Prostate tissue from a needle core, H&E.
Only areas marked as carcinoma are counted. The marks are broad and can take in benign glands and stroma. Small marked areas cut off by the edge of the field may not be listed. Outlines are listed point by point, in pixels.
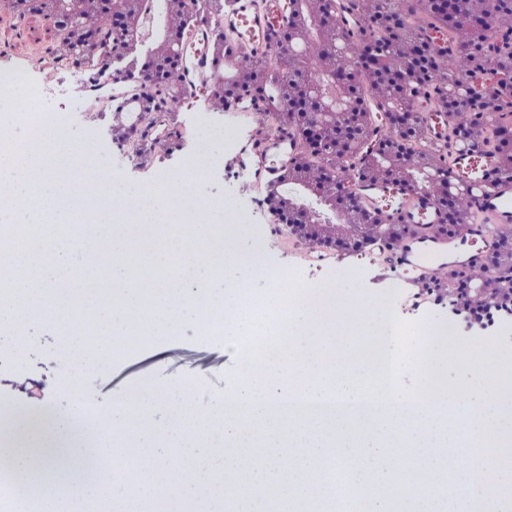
Adenocarcinoma, Gleason pattern 4 in nearly all of the tissue.
No cribriform glands.
Pattern 4:
0,0 104,87 128,158 177,154 193,110 236,114 237,166 281,230 465,322 511,319 511,0